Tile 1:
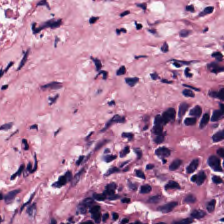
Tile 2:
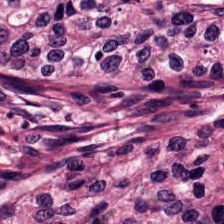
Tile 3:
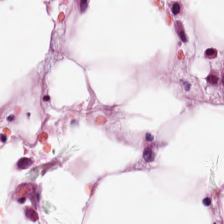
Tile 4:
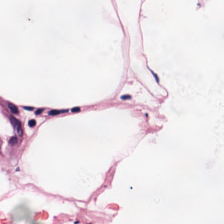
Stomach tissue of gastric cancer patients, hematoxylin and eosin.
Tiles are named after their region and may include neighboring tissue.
Tile 1: stroma.
Tile 2: tumor epithelium.
Tile 3: adipose tissue.
Tile 4: adipose tissue.